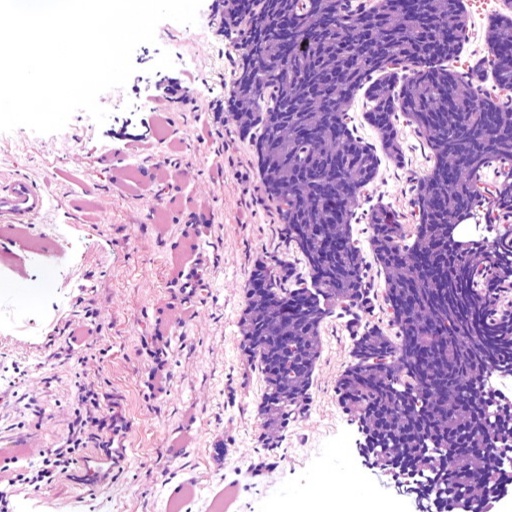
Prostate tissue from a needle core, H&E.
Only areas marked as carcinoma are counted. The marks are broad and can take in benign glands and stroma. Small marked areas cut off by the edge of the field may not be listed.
Adenocarcinoma, Gleason pattern 5 in about 50% of the tissue.